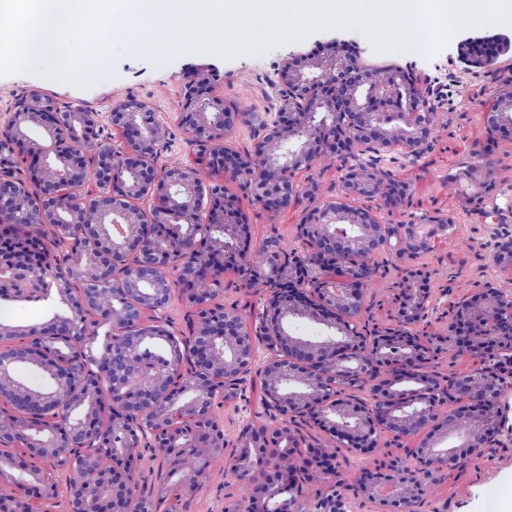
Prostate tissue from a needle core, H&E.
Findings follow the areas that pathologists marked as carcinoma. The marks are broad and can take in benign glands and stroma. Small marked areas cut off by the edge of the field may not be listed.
Diagnosis: adenocarcinoma of the prostate
Gleason pattern 3: nearly all of the tissue